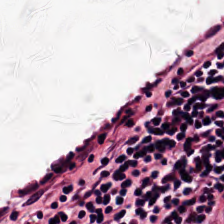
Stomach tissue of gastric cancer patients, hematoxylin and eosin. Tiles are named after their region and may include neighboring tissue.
Lymphocyte aggregate.
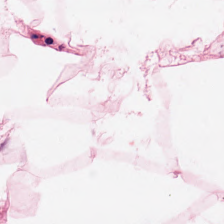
Adipose tissue.
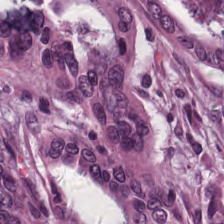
Tumor epithelium.
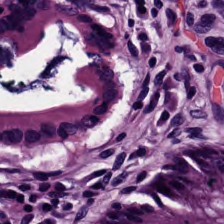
Tumor epithelium.
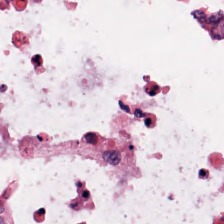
Mucus.
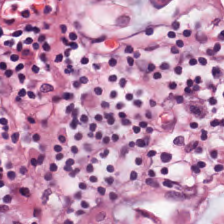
Lymphocyte aggregate.